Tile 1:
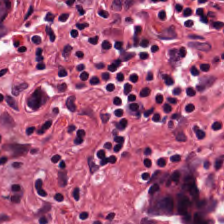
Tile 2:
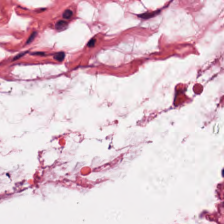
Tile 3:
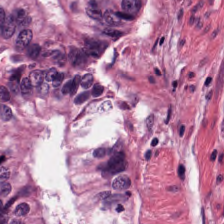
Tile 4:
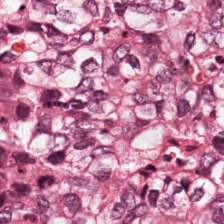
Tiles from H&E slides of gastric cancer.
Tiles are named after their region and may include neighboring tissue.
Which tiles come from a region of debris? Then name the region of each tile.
None of them.
Tile 1: lymphocyte aggregate.
Tile 2: mucus.
Tile 3: tumor epithelium.
Tile 4: tumor epithelium.